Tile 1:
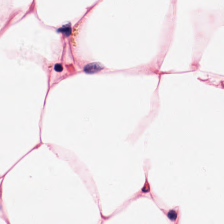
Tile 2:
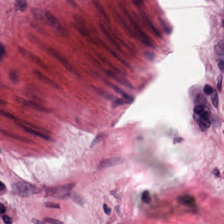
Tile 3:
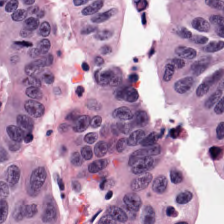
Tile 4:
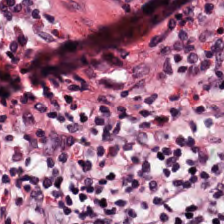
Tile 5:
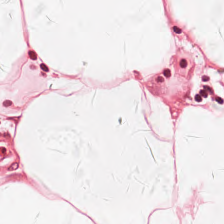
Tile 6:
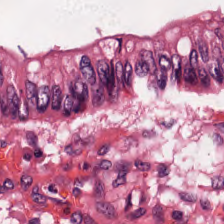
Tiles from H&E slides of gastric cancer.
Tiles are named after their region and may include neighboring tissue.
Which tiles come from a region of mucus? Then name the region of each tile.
None of them.
Tile 1: adipose tissue.
Tile 2: muscle.
Tile 3: tumor epithelium.
Tile 4: lymphocyte aggregate.
Tile 5: adipose tissue.
Tile 6: normal mucosa.